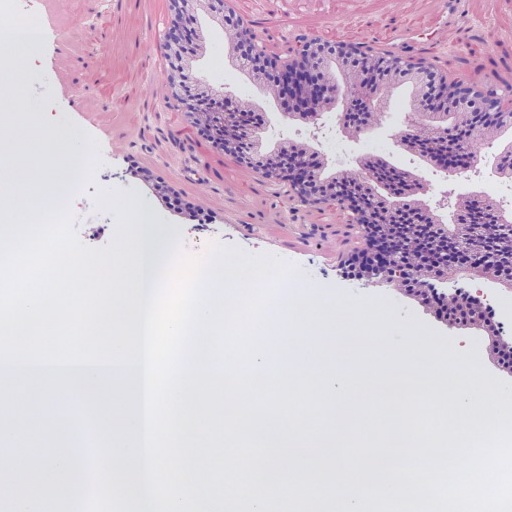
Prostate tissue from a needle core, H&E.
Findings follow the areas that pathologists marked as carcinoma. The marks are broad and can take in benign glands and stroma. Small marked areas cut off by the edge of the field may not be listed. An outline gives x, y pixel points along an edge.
Benign prostatic tissue; no carcinoma.